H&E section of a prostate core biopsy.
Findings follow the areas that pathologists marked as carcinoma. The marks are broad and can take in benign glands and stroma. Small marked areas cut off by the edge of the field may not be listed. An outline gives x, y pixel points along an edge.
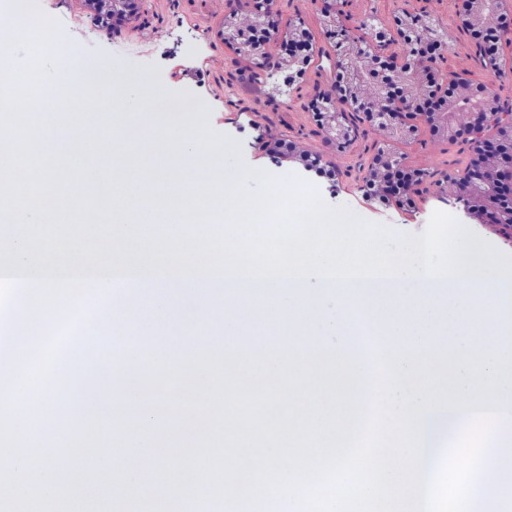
Diagnosis: adenocarcinoma of the prostate
Gleason pattern 4: nearly all of the tissue
No cribriform glands.
Pattern 4:
58,0 106,33 198,31 243,133 385,212 442,205 511,241 511,0